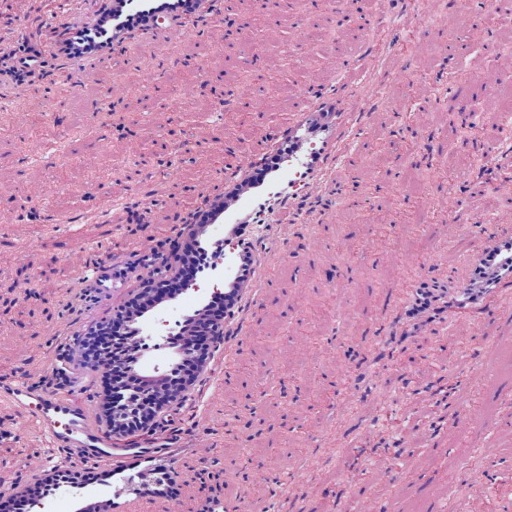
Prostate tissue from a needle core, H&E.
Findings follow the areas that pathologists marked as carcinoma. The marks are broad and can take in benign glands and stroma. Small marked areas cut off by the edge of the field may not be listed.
Benign prostatic tissue; no carcinoma.